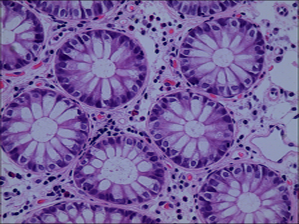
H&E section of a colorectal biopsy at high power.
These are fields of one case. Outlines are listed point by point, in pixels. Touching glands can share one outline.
Crypts in the picture above:
0,0 0,69 13,69 34,58 41,47 43,31 39,20 27,8 11,0
19,94 0,113 0,147 16,163 32,170 69,163 80,153 88,134 84,112 55,91 34,89
22,223 158,223 159,220 116,207 58,203 39,210
28,0 39,10 43,10 52,16 64,15 68,18 76,17 86,18 97,16 107,11 116,0
76,34 55,57 56,78 63,88 97,107 112,108 132,98 146,73 139,47 112,31
75,166 74,180 78,186 95,197 113,203 146,201 155,197 163,183 165,169 151,149 123,136 109,136 84,153
163,96 150,112 148,127 156,144 173,161 185,167 205,167 226,152 232,121 221,104 184,91
170,6 183,13 201,15 222,11 228,5 234,5 238,0 166,0
220,18 190,29 179,49 179,65 197,87 231,97 256,79 264,43 253,24
199,192 206,223 287,223 290,217 282,178 261,164 214,171
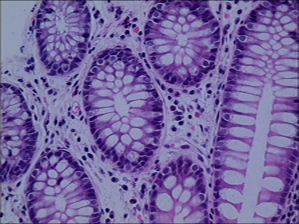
Crypts in the picture above:
0,83 0,182 15,180 27,169 37,134 21,93
39,159 27,189 32,223 99,223 94,191 69,153 60,150
85,0 42,0 36,37 41,59 50,74 75,67 83,56 89,34
106,49 94,58 84,81 83,102 101,150 120,167 136,171 156,147 161,102 129,49
160,0 145,26 151,60 170,83 197,81 214,66 218,24 207,0
200,168 182,158 161,168 149,194 152,212 149,223 207,223 203,202 205,181
298,0 265,0 234,41 213,157 216,223 278,223 298,165
Findings: benign colorectal glands without dysplasia.